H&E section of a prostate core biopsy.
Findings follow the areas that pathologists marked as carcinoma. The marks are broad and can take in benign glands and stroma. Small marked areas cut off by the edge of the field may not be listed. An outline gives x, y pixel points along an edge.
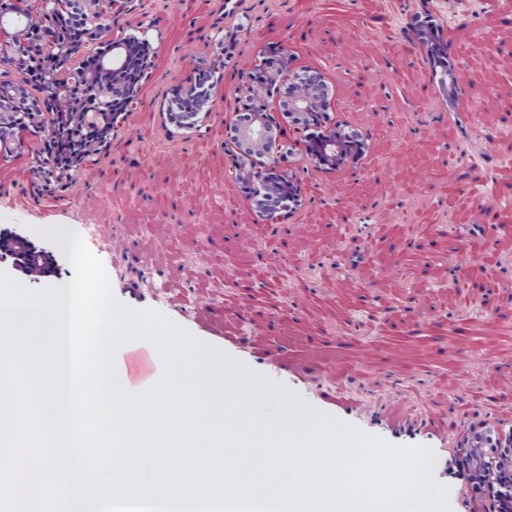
Adenocarcinoma, Gleason pattern 4 in about 30% and pattern 3 in under 5% of the tissue.
No cribriform glands.
Pattern 4:
140,0 0,0 0,66 18,73 0,77 0,175 31,146 32,204 64,209 81,198 160,75 160,42 102,38
202,25 191,55 156,99 149,118 151,142 187,146 217,119 216,153 232,215 252,237 271,237 300,217 307,173 360,173 372,155 371,140 340,119 338,77 320,64 299,65 302,44 282,42 241,57 249,27 210,33 209,25
403,0 403,47 427,99 441,117 457,120 457,127 461,99 460,60 449,27 443,20 440,0
Pattern 3:
464,421 450,444 447,465 456,475 482,485 495,511 511,511 511,420